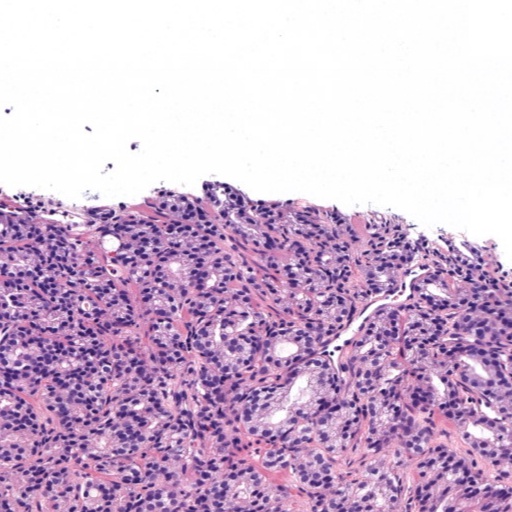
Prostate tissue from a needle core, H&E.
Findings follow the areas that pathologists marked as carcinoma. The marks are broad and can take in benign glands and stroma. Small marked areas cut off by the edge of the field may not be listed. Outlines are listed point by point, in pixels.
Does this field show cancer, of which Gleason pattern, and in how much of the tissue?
Yes: adenocarcinoma, Gleason pattern 4.
Pattern 4 in nearly all of the tissue.
Pattern 4:
0,210 0,511 511,511 511,288 455,252 200,196